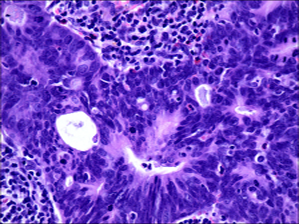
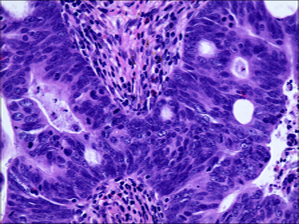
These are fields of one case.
Endoscopic biopsy of the large bowel, hematoxylin and eosin.
The findings are those of adenocarcinoma.